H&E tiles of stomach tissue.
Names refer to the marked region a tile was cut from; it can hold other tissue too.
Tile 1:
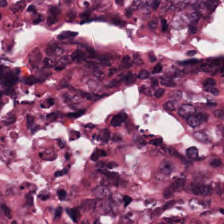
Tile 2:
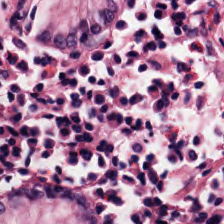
Tile 1: tumor epithelium.
Tile 2: lymphocyte aggregate.